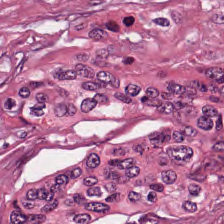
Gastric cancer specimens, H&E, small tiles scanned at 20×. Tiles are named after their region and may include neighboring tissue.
Tissue class: tumor epithelium.
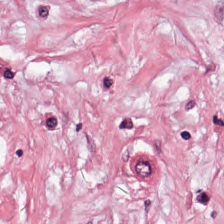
Tissue class: stroma.
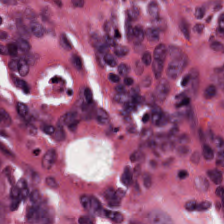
Tissue class: tumor epithelium.
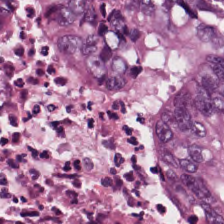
Tissue class: tumor epithelium.
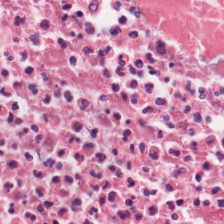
Tissue class: debris.
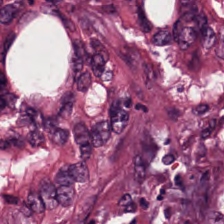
Tissue class: tumor epithelium.